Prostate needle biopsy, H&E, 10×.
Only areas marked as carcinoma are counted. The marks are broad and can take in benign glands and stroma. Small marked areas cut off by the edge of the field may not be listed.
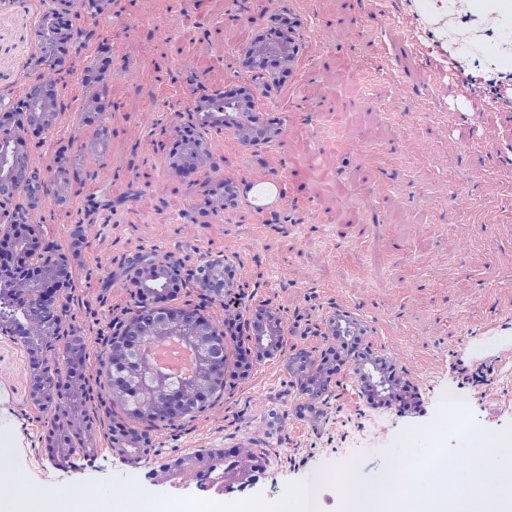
Prostatic adenocarcinoma, Gleason pattern 3 in about 40% of the tissue.